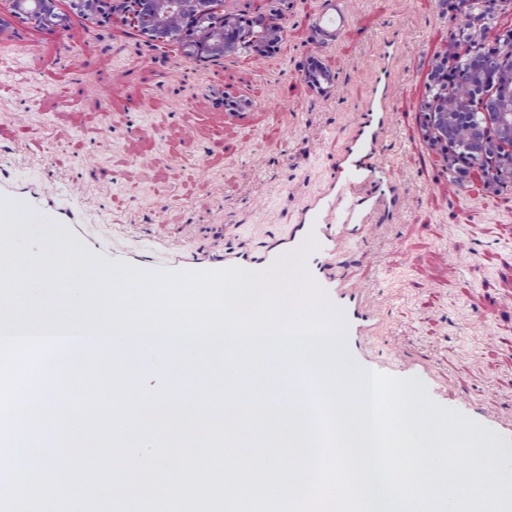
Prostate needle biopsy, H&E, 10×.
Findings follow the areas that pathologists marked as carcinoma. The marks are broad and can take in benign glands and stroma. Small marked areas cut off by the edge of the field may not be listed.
Diagnosis: prostatic adenocarcinoma
Gleason pattern 4: about 25% of the tissue
No cribriform glands.